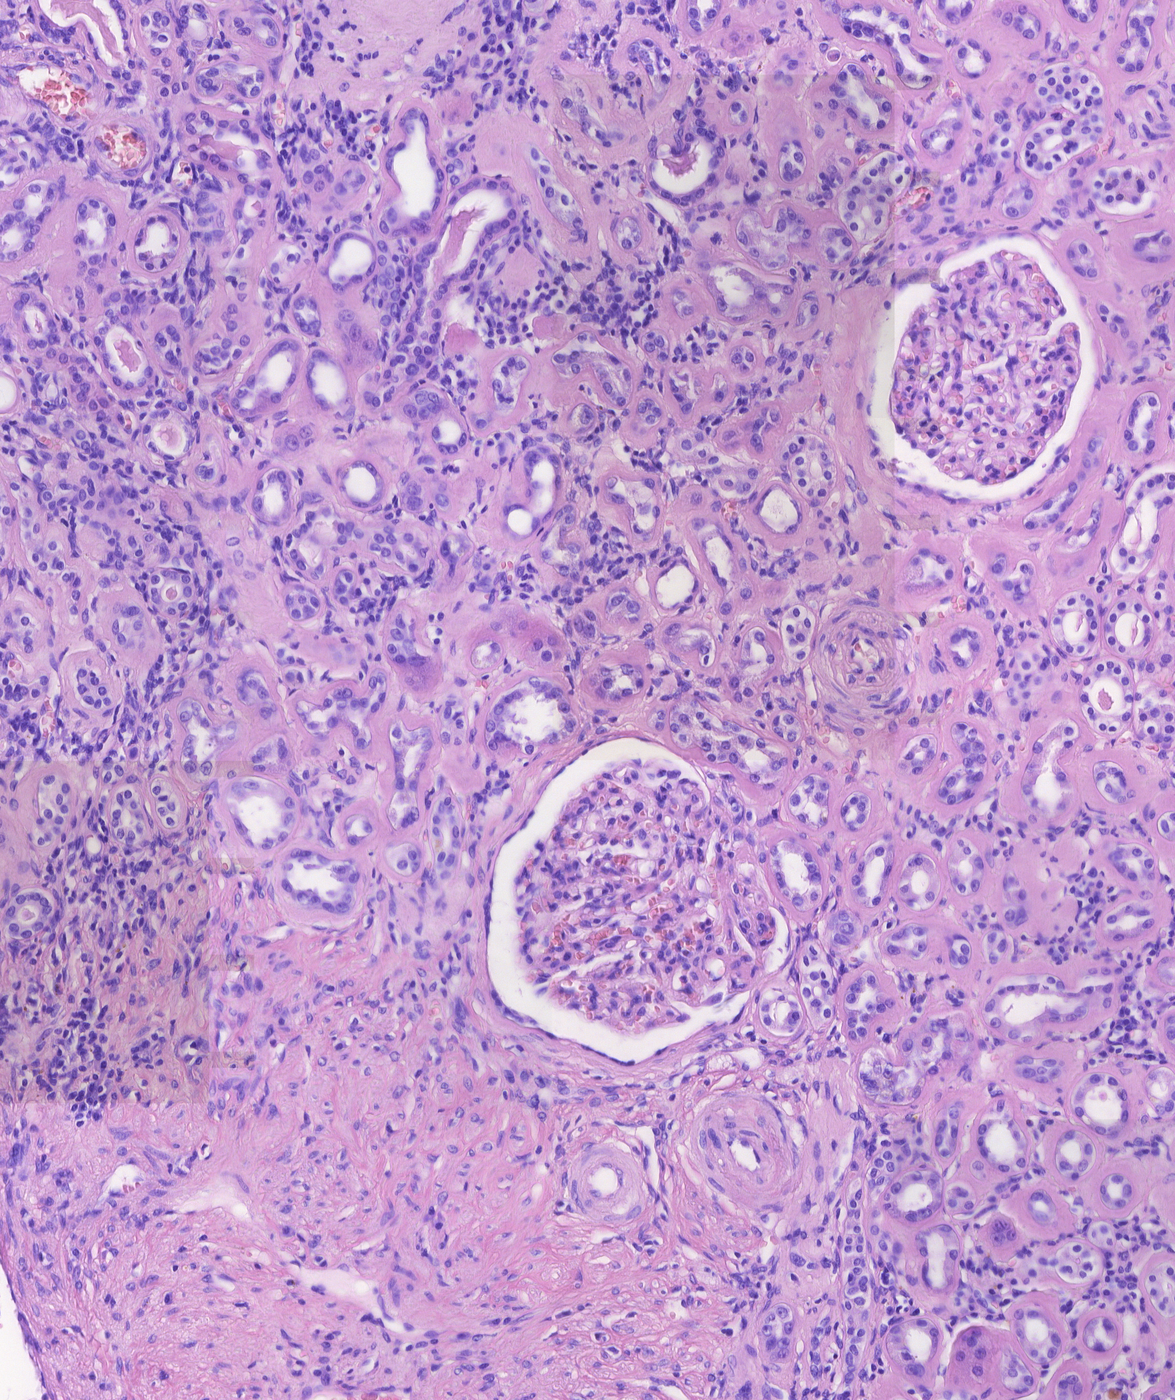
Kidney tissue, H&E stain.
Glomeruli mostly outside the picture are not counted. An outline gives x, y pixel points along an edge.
2 glomeruli, none sclerotic.
Non-sclerosed:
- 610,737 546,775 498,832 482,892 482,976 528,1040 598,1066 670,1070 743,1030 782,973 788,934 716,773 683,749
- 1030,227 972,224 881,293 851,343 847,399 863,452 906,498 956,515 1013,511 1061,478 1106,373 1099,315 1075,264